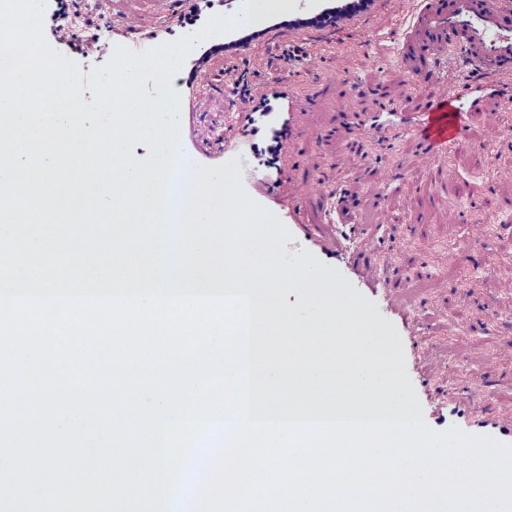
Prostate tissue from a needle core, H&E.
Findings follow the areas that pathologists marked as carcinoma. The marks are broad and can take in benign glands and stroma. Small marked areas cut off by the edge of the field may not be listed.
Benign prostatic tissue; no carcinoma.